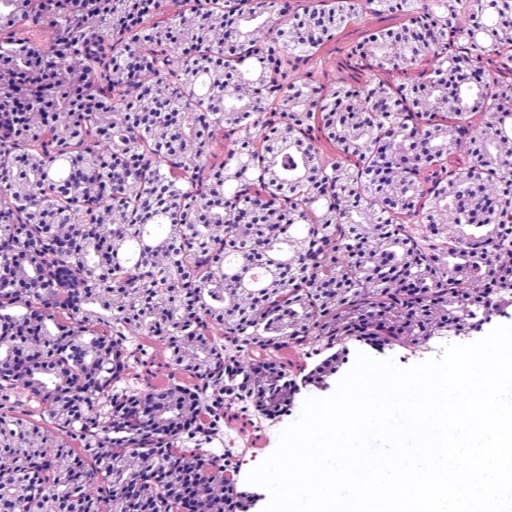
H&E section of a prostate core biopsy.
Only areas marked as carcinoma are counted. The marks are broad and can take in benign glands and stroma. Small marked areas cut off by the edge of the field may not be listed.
Adenocarcinoma of the prostate, Gleason pattern 4 in nearly all of the tissue.